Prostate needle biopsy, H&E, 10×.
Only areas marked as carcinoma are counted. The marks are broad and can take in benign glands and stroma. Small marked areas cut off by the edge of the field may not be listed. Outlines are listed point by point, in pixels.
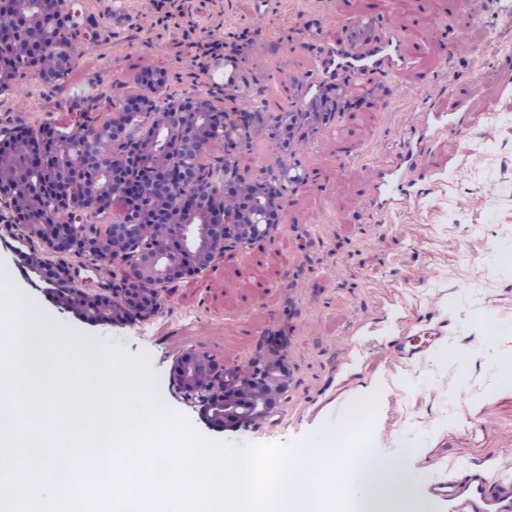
Diagnosis: adenocarcinoma
Gleason pattern 4: about 40% of the tissue
No cribriform glands.
Pattern 4:
371,18 339,20 341,48 295,47 315,77 289,103 236,110 226,119 206,96 163,86 160,68 150,63 135,75 138,93 71,99 21,128 0,119 6,128 0,139 1,242 45,300 81,325 138,325 162,308 161,288 197,275 222,245 255,247 280,224 290,231 296,265 277,321 248,357 226,369 205,336 179,350 172,388 211,431 257,429 293,386 288,349 302,317 320,307 329,285 321,279 298,300 320,269 314,233 278,206 308,181 296,150 303,141 359,112 390,112 398,104 398,87 378,73 317,82 330,53 371,44 378,33; excluding 198,155 210,145 215,138 220,135 228,123 230,144 235,147 245,158 250,159 254,157 256,153 256,143 258,139 262,139 266,144 271,146 278,152 279,157 275,162 275,167 279,177 272,183 266,183 245,172 244,168 234,158 217,159 205,165 199,165
0,0 0,92 11,89 26,69 52,82 75,72 83,53 82,32 59,0